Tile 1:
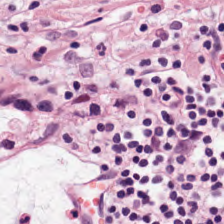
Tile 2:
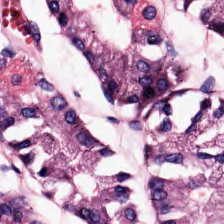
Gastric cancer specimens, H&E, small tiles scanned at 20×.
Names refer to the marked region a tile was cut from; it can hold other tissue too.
Tile 1: lymphocyte aggregate.
Tile 2: tumor epithelium.